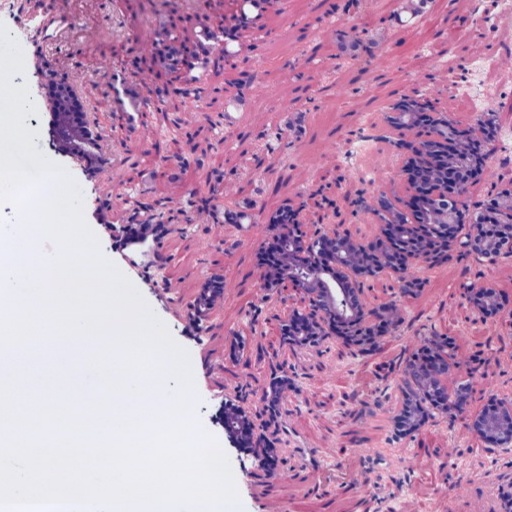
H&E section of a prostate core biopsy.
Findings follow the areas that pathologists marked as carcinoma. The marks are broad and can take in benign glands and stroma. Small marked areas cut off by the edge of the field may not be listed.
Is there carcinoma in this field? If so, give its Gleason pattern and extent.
Yes: adenocarcinoma, Gleason pattern 4.
Pattern 4 in nearly all of the tissue.